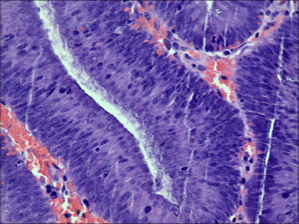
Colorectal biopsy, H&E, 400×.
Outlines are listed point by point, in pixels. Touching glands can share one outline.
Impression: high-grade intraepithelial neoplasia.
Glands:
(0, 0) (0, 102) (66, 161) (94, 212) (232, 223) (238, 110) (142, 41) (123, 9) (132, 0)
(0, 136) (0, 223) (55, 223) (48, 199) (25, 158) (8, 156)
(157, 6) (176, 36) (195, 48) (212, 51) (229, 48) (253, 34) (272, 0) (157, 0)
(298, 17) (238, 63) (236, 91) (262, 151) (246, 195) (251, 223) (298, 223)